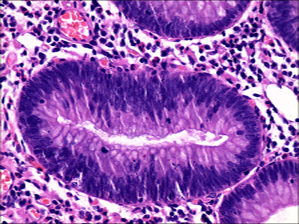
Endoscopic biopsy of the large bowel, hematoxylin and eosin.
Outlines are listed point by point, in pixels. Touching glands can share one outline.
Epithelium:
(15, 108) (48, 173) (130, 205) (181, 203) (236, 183) (258, 164) (266, 125) (210, 74) (110, 72) (93, 58) (45, 65)
(112, 0) (119, 10) (139, 27) (180, 39) (220, 33) (238, 20) (250, 0)
(298, 160) (270, 163) (224, 196) (219, 222) (298, 223)
(265, 0) (264, 11) (275, 33) (284, 39) (290, 50) (298, 52) (298, 0)
This is low-grade intraepithelial neoplasia.